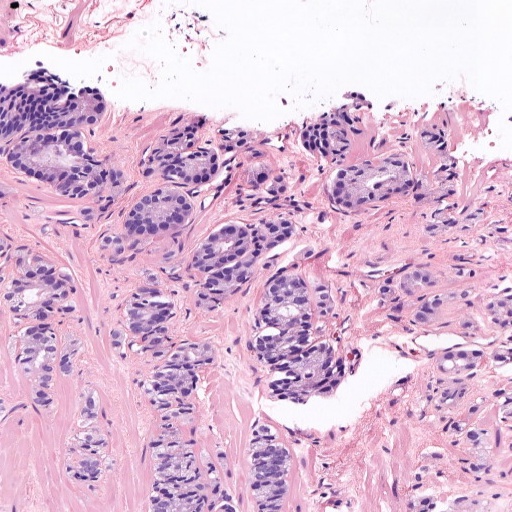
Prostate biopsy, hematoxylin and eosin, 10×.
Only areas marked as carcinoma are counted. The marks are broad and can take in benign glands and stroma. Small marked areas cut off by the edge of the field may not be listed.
Adenocarcinoma of the prostate, Gleason pattern 4 in about 25% of the tissue.